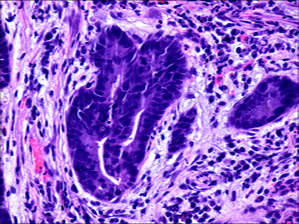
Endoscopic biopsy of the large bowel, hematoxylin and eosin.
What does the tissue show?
Colorectal adenocarcinoma.